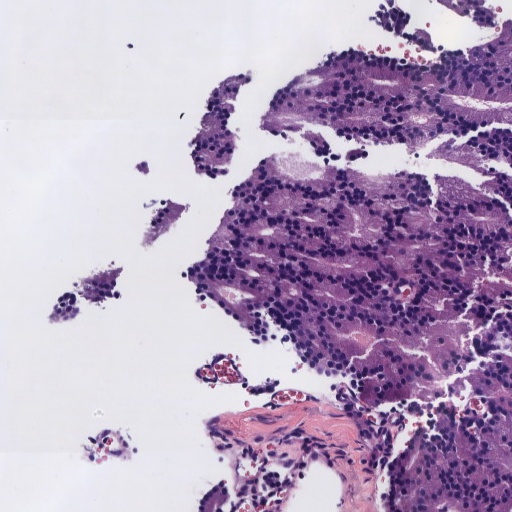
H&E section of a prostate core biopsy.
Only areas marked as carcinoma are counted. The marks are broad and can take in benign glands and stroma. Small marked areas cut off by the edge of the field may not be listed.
Adenocarcinoma of the prostate, Gleason pattern 4 in about 70% of the tissue.
There is a cribriform component.